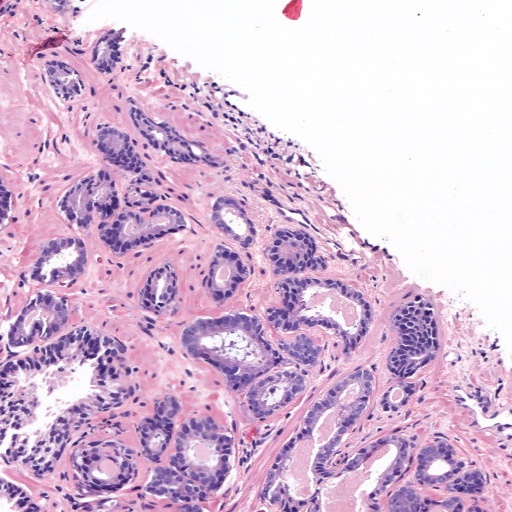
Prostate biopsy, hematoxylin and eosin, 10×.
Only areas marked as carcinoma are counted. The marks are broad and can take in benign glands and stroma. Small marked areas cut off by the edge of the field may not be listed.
Adenocarcinoma, Gleason pattern 3 in about 35% of the tissue.